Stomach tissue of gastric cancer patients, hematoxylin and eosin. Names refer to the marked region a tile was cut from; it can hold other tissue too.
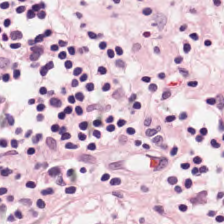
Tissue class: lymphocyte aggregate.
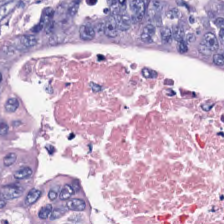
Tissue class: debris.
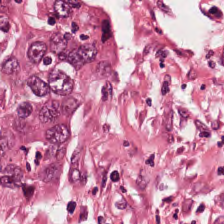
Tissue class: tumor epithelium.
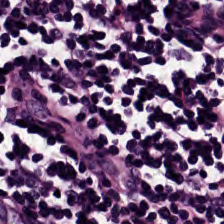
Tissue class: lymphocyte aggregate.
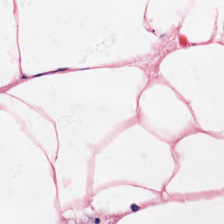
Tissue class: adipose tissue.
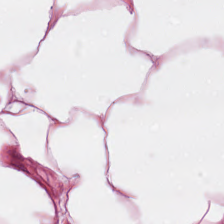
Tissue class: adipose tissue.
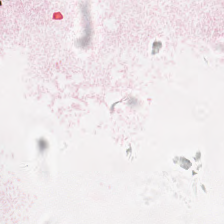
Tissue class: mucus.
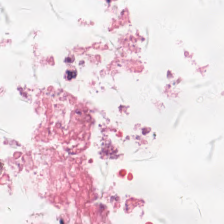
Tissue class: mucus.